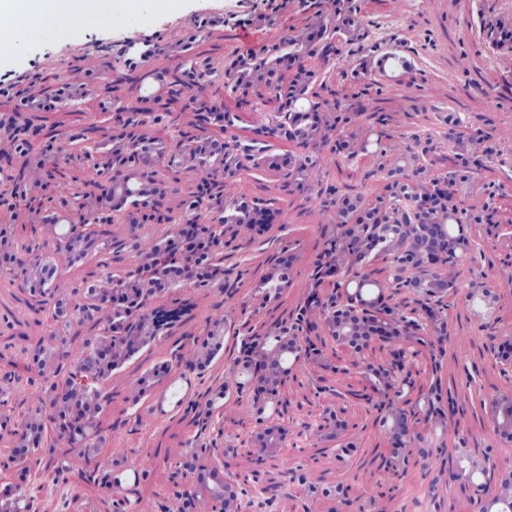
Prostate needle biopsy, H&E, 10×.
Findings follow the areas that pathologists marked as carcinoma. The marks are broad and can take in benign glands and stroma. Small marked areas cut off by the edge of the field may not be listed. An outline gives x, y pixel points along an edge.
Adenocarcinoma of the prostate, Gleason pattern 4 in nearly all of the tissue.
Cribriform pattern: absent.
Pattern 4:
(511, 0) (266, 5) (3, 129) (0, 511) (511, 511)